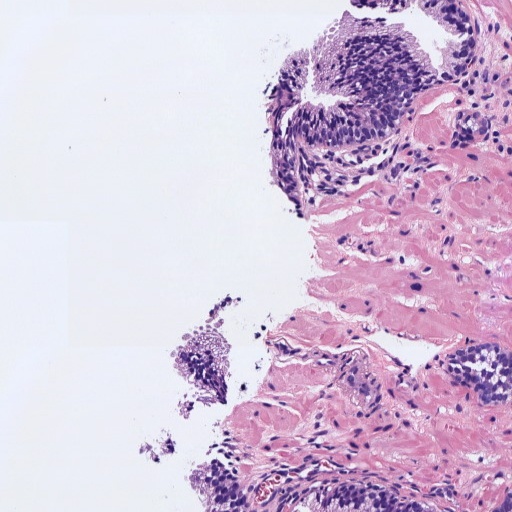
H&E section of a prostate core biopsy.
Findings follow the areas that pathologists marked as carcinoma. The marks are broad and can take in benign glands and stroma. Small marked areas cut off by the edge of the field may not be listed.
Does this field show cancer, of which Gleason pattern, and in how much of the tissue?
Benign prostatic tissue; no carcinoma.